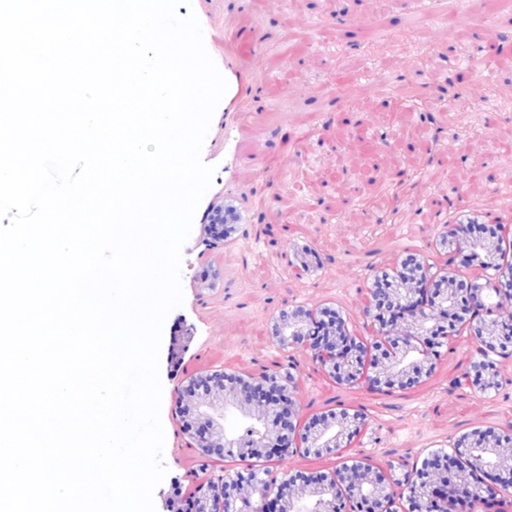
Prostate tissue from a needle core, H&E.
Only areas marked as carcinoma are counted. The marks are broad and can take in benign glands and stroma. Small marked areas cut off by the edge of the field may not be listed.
Adenocarcinoma, Gleason pattern 3 in about 50% of the tissue.